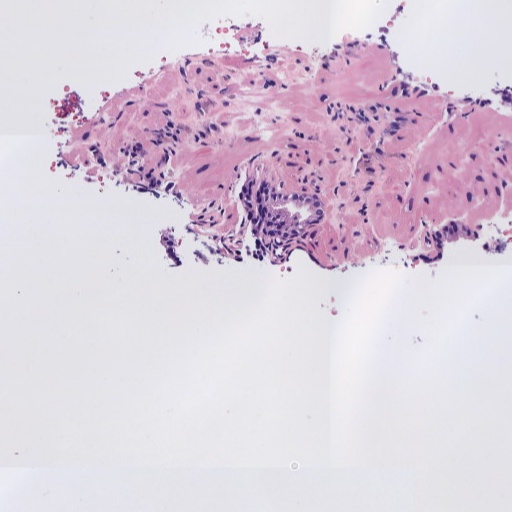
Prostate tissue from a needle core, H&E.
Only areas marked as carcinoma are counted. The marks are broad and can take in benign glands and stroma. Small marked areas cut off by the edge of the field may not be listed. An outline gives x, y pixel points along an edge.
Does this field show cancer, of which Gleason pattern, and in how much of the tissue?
Benign prostatic tissue; no carcinoma.